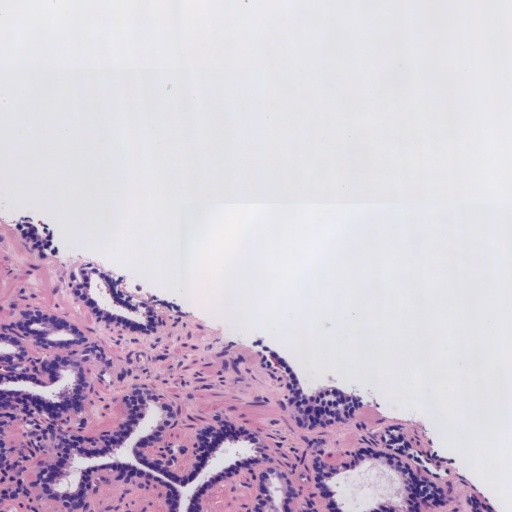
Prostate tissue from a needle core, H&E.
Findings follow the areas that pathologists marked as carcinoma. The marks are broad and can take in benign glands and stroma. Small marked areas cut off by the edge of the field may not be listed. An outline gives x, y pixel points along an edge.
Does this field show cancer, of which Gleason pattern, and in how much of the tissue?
No carcinoma. Benign prostate.